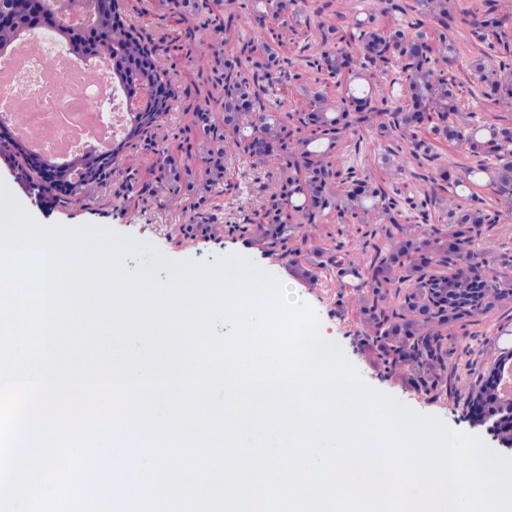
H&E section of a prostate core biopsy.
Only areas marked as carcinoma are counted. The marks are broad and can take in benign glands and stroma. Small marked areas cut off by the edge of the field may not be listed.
Adenocarcinoma of the prostate, Gleason pattern 4 in about 85% of the tissue.